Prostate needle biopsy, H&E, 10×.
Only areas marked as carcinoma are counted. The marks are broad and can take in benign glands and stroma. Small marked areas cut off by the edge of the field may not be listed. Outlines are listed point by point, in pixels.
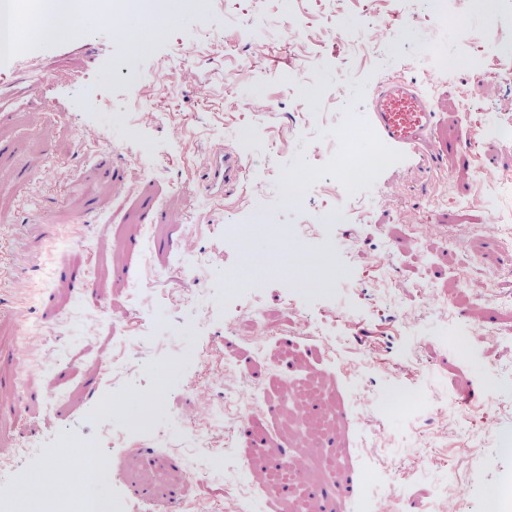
No carcinoma. Benign prostate.